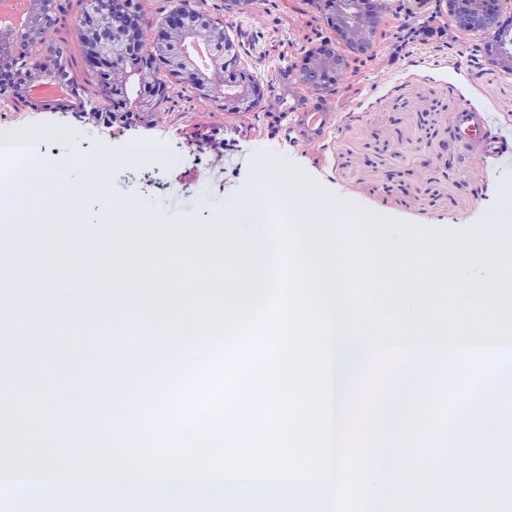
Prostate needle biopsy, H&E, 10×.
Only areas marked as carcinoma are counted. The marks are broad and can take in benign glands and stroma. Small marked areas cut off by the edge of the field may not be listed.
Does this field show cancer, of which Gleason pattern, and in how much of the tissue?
Yes: adenocarcinoma of the prostate, Gleason pattern 3.
Pattern 3 in about 55% of the tissue.